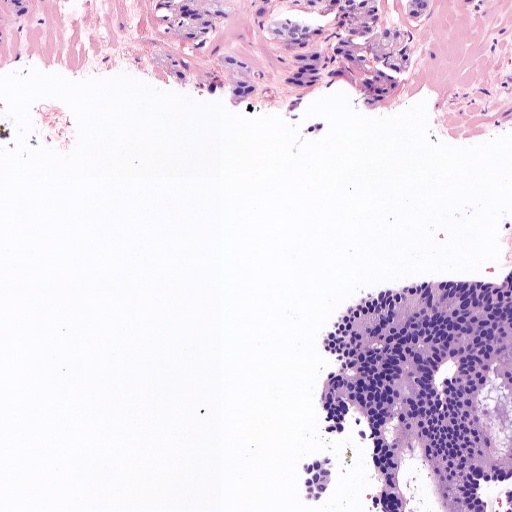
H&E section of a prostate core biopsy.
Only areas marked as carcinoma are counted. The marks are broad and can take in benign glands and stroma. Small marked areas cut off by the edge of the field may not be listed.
Adenocarcinoma of the prostate, Gleason pattern 4 in about 40% of the tissue.
Cribriform glands are present.